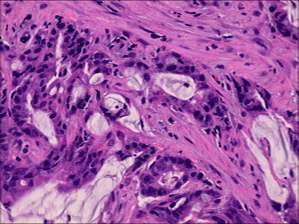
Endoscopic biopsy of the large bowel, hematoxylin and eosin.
Impression: colorectal adenocarcinoma.